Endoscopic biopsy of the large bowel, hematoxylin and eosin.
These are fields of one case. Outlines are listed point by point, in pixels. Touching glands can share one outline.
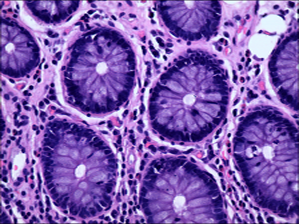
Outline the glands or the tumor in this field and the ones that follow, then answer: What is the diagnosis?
Crypts in the picture above:
0,17 0,72 13,77 23,76 39,62 38,48 24,28 8,18
26,0 35,15 52,23 57,23 70,14 78,3 78,0
49,122 44,128 41,160 44,183 54,203 82,217 107,209 115,196 116,164 112,151 90,129 64,120
106,27 83,34 72,45 64,71 69,102 83,113 118,109 132,86 131,48 118,32
149,164 139,192 146,223 227,223 219,190 209,173 173,154
204,51 176,58 150,90 151,124 168,138 198,141 225,117 223,70
157,0 157,10 175,36 197,40 201,36 208,39 216,33 220,17 217,0
250,112 234,138 233,161 260,206 280,216 298,214 298,129 278,111
293,32 272,52 269,69 281,101 298,109 298,32
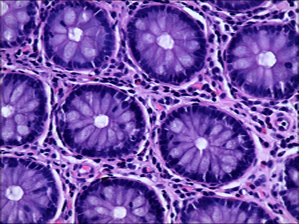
Crypts in the picture above:
33,0 0,0 0,48 21,44 33,29 33,15 36,11
39,80 23,74 0,74 0,147 29,143 41,134 46,101
1,157 0,223 46,223 56,211 57,192 52,174 40,164
54,0 42,31 47,54 62,69 92,70 99,66 115,45 106,12 86,0
75,86 58,114 59,128 70,150 105,157 129,153 137,146 144,126 132,97 110,83
75,200 75,223 163,223 163,208 154,192 137,180 96,179 84,186
140,4 129,15 126,43 149,78 178,84 203,66 207,46 203,33 183,10 157,2
161,121 162,157 180,176 226,184 241,176 254,156 241,122 213,106 181,107
181,215 182,223 277,223 254,202 208,196 189,204
233,35 226,47 231,82 237,89 275,99 298,92 298,33 292,25 248,22
Bland colorectal crypts without dysplasia.